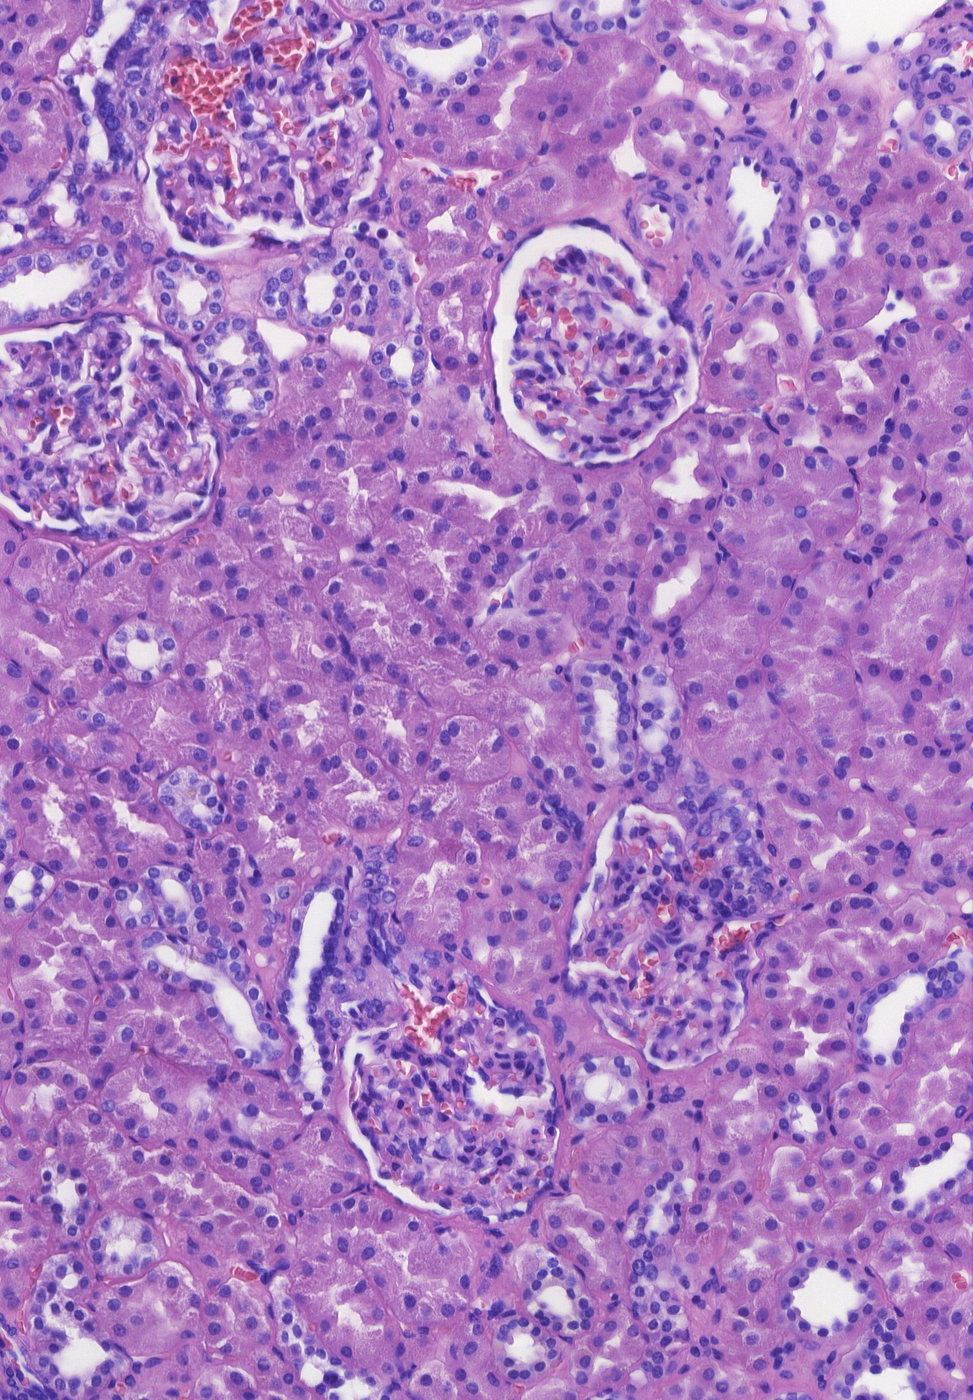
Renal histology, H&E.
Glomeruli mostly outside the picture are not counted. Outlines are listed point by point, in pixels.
5 glomeruli, none sclerosed.
Normal:
- (0, 322) (0, 517) (81, 548) (160, 551) (214, 498) (212, 418) (181, 348) (139, 310) (62, 306) (cut by the edge)
- (169, 0) (119, 84) (121, 164) (149, 235) (219, 269) (297, 257) (362, 218) (398, 147) (340, 6) (cut by the edge)
- (406, 974) (339, 1067) (346, 1126) (367, 1180) (417, 1212) (473, 1223) (532, 1221) (564, 1170) (564, 1056) (536, 1007) (492, 983)
- (534, 220) (482, 278) (495, 429) (558, 473) (635, 471) (689, 416) (698, 338) (611, 230)
- (620, 801) (579, 844) (562, 890) (564, 954) (614, 1058) (669, 1080) (718, 1058) (749, 1009) (757, 891) (673, 813)